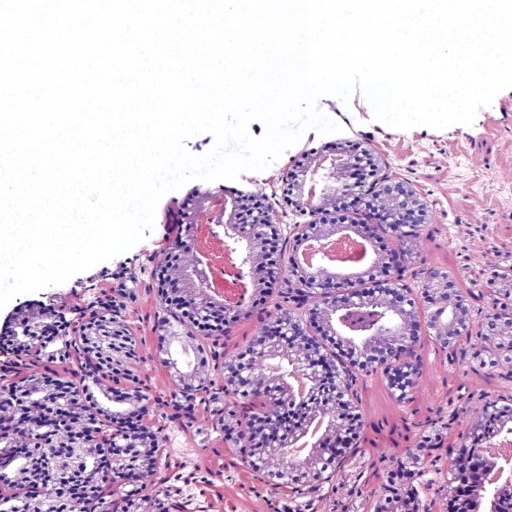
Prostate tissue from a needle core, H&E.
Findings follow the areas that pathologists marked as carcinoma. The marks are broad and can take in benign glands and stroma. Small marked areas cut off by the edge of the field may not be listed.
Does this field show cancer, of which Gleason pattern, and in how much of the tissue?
Yes: adenocarcinoma, Gleason pattern 4.
Pattern 4 in about 25% of the tissue.